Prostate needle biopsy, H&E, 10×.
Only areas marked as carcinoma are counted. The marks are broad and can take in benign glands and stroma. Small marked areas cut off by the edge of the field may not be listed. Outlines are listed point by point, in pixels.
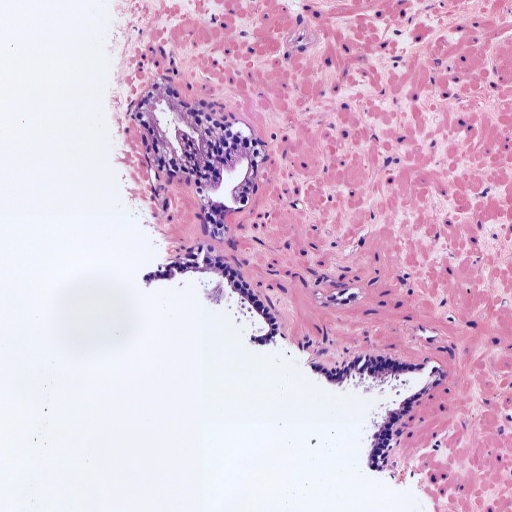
No carcinoma. Benign prostate.